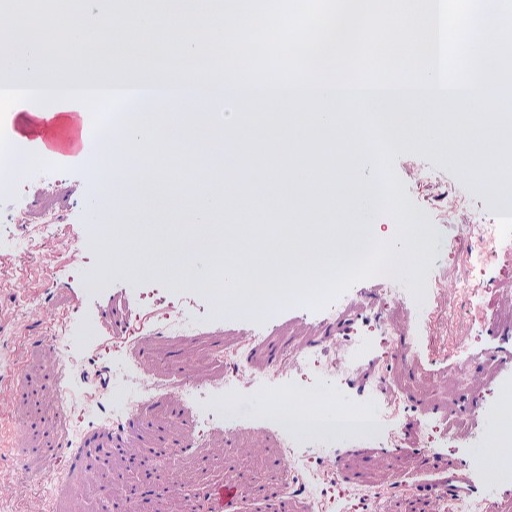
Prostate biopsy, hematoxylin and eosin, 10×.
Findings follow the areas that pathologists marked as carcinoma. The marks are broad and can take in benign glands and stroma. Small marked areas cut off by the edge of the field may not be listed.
Benign prostatic tissue; no carcinoma.